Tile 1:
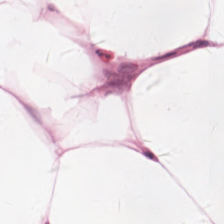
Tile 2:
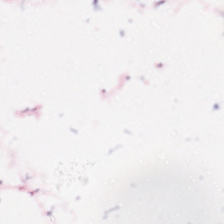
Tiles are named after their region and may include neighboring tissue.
Gastric cancer specimens, H&E, small tiles scanned at 20×.
Tile 1: adipose tissue.
Tile 2: mucus.